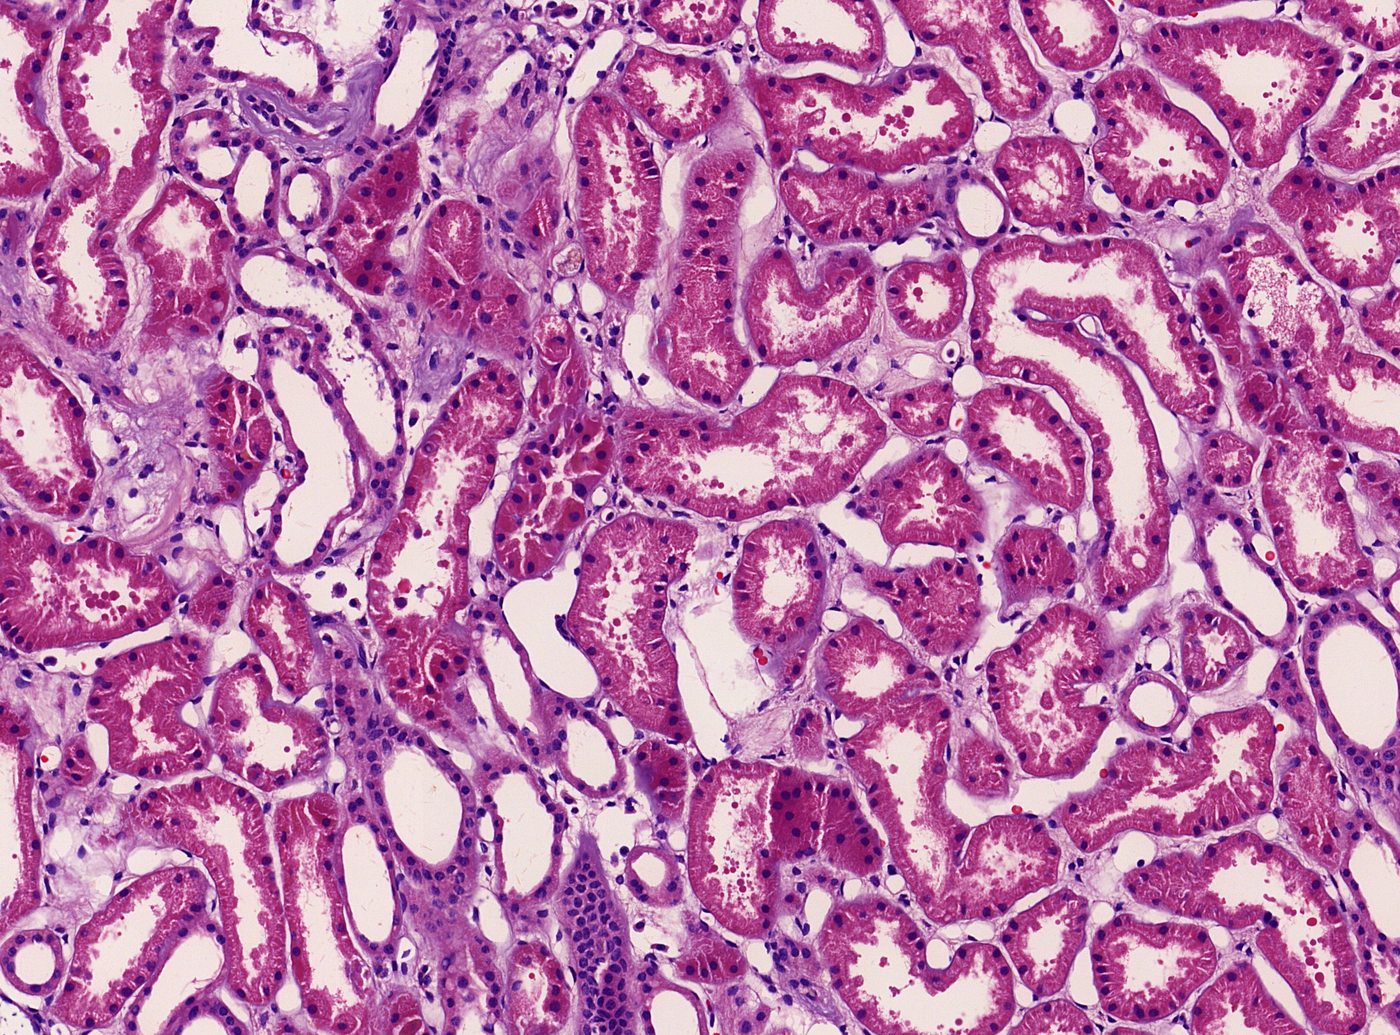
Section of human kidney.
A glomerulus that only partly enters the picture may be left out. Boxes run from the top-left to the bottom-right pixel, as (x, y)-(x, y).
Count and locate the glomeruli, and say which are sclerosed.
This field holds no glomerulus.